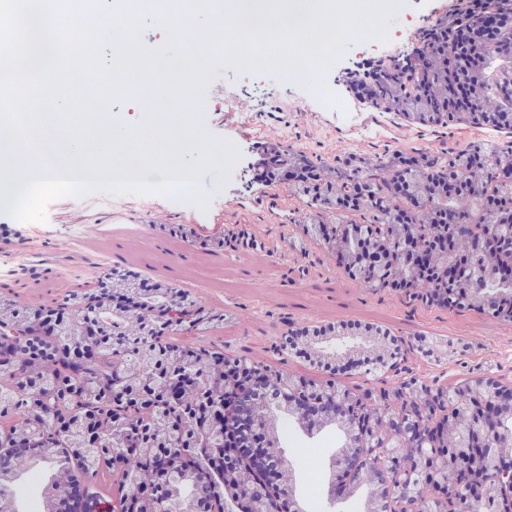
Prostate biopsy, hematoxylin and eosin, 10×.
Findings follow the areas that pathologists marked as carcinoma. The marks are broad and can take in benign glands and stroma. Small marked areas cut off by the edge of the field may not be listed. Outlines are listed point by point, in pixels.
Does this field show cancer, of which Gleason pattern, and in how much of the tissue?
Yes: adenocarcinoma, Gleason pattern 4.
Pattern 4 in about 80% of the tissue.
Pattern 4:
(511, 148) (366, 145) (294, 187) (302, 251) (407, 317) (271, 322) (98, 255) (1, 277) (0, 511) (34, 469) (39, 511) (308, 511) (282, 419) (339, 432) (325, 511) (511, 511) (511, 353) (440, 332) (511, 333)
(511, 0) (467, 3) (455, 16) (420, 26) (377, 55) (349, 91) (354, 115) (389, 125) (440, 125) (511, 145)